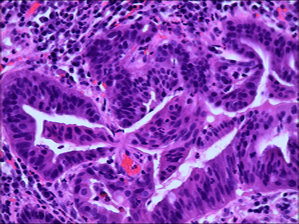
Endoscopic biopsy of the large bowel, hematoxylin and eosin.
Impression: high-grade intraepithelial neoplasia.